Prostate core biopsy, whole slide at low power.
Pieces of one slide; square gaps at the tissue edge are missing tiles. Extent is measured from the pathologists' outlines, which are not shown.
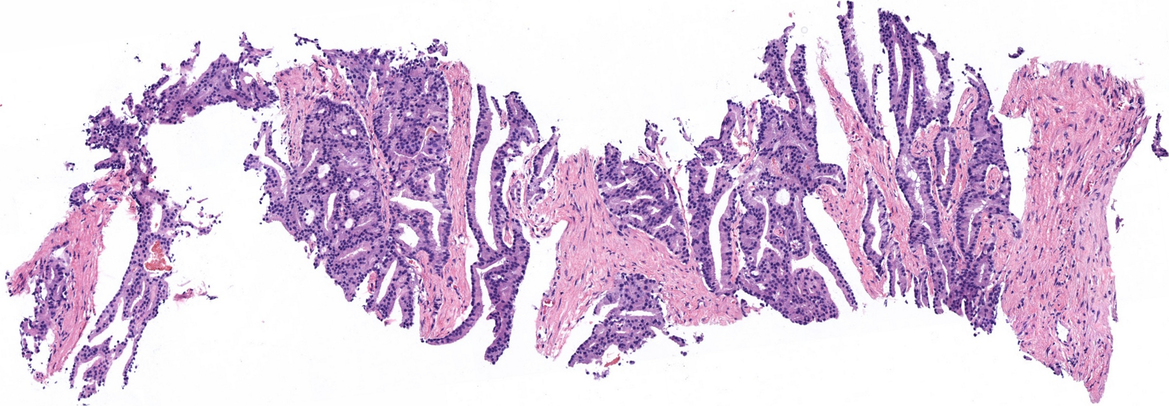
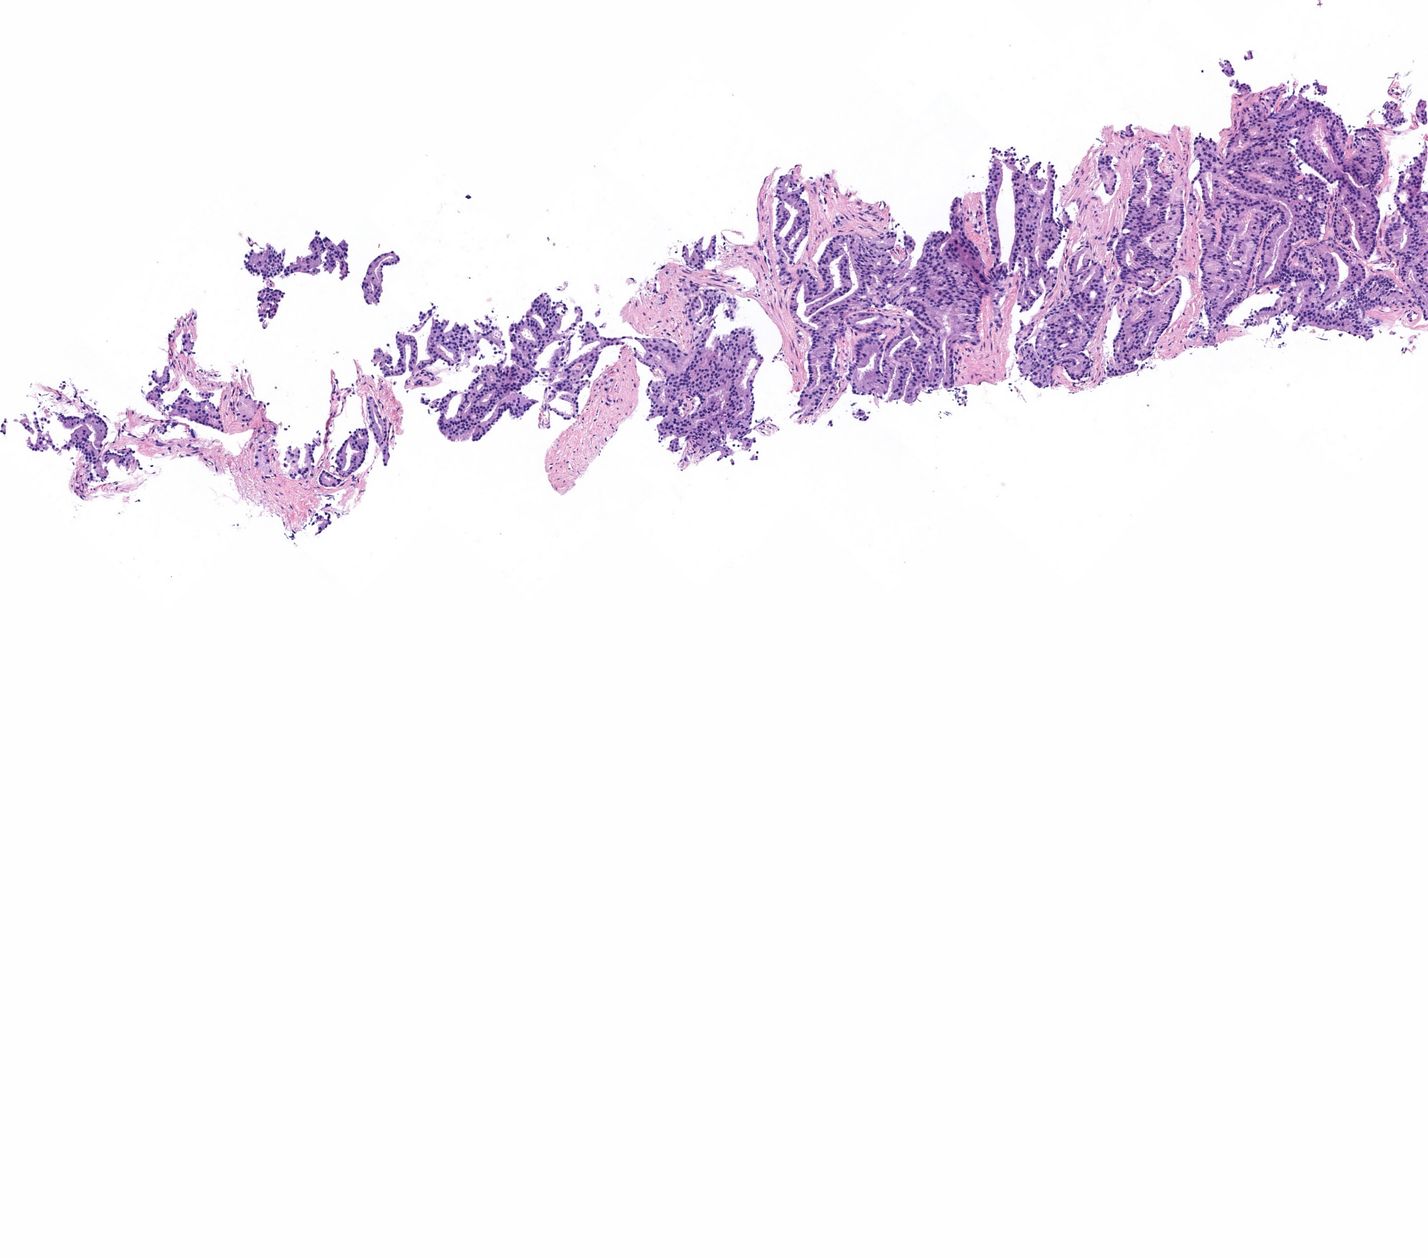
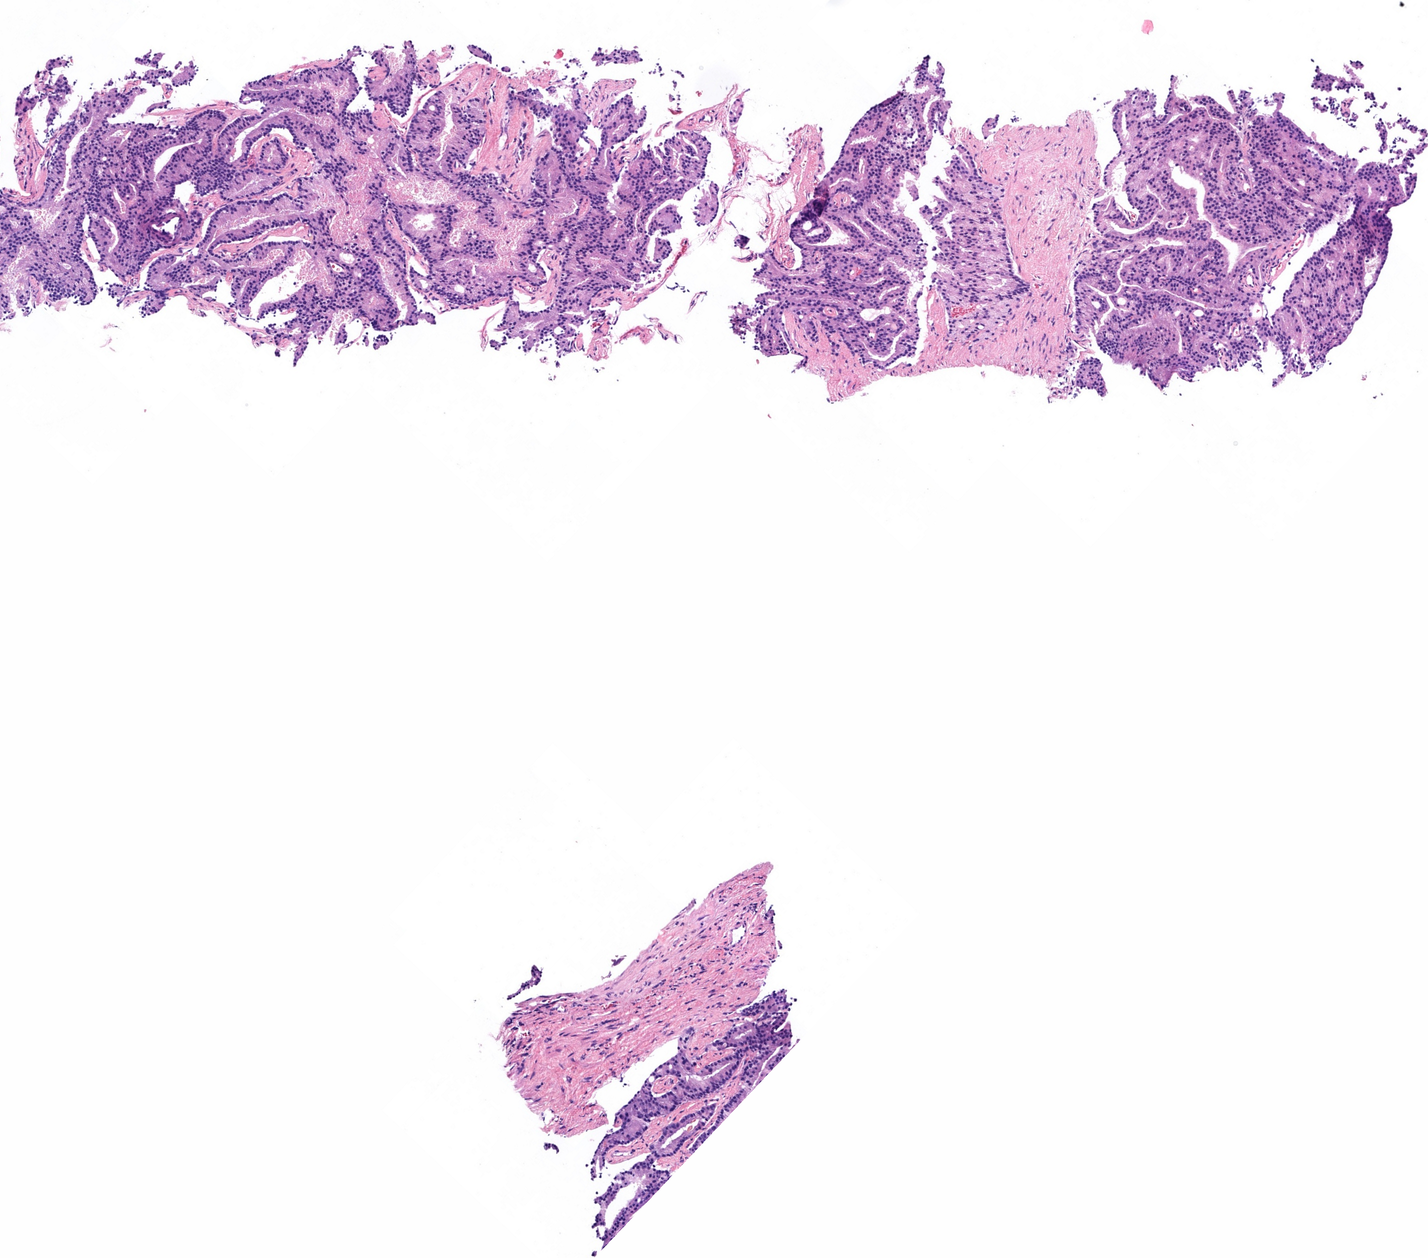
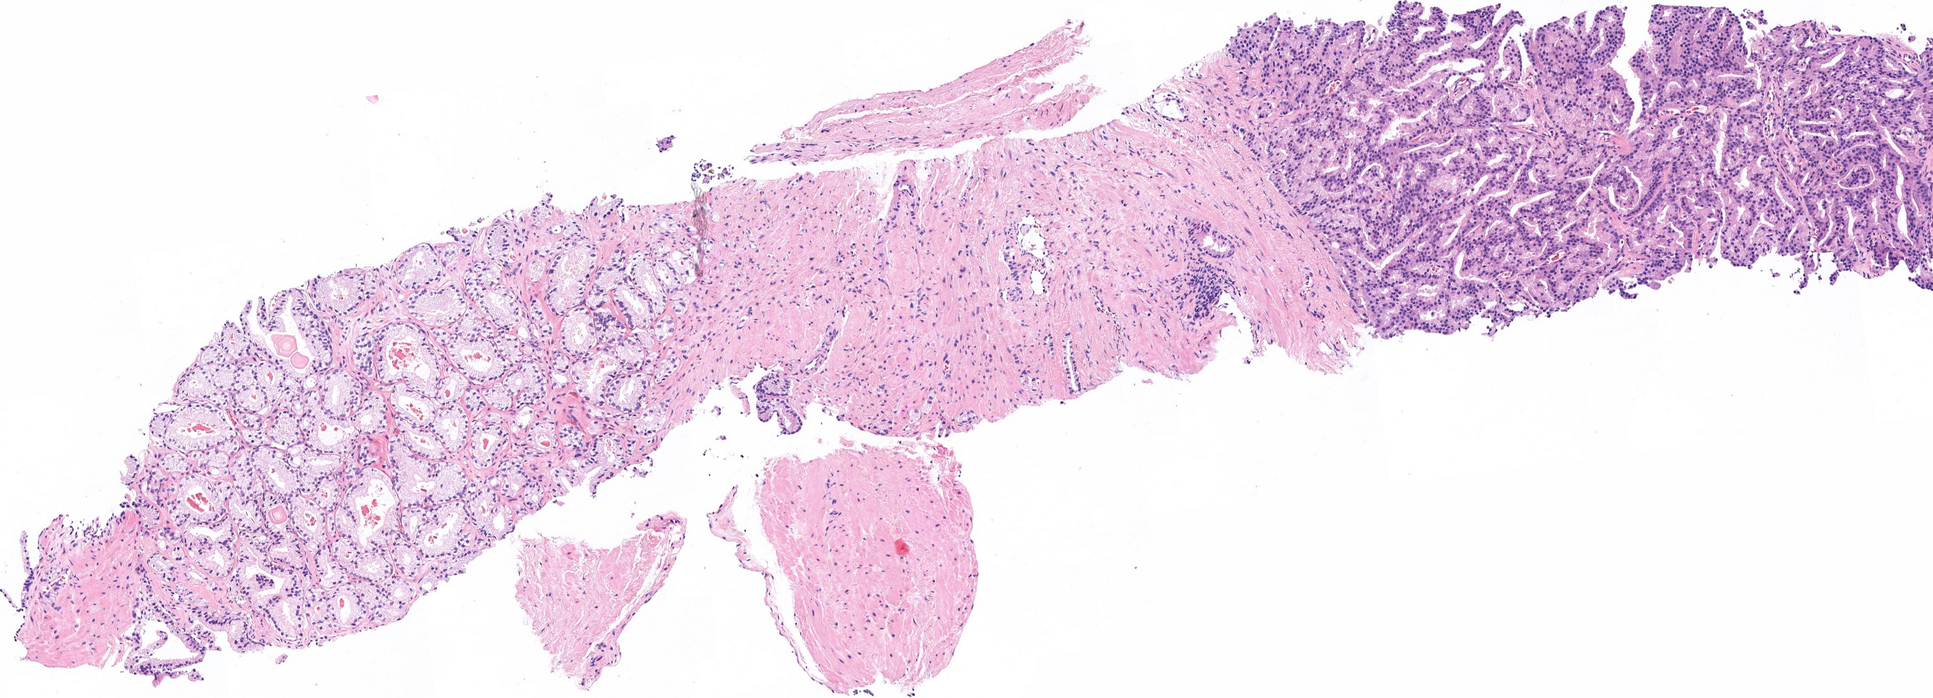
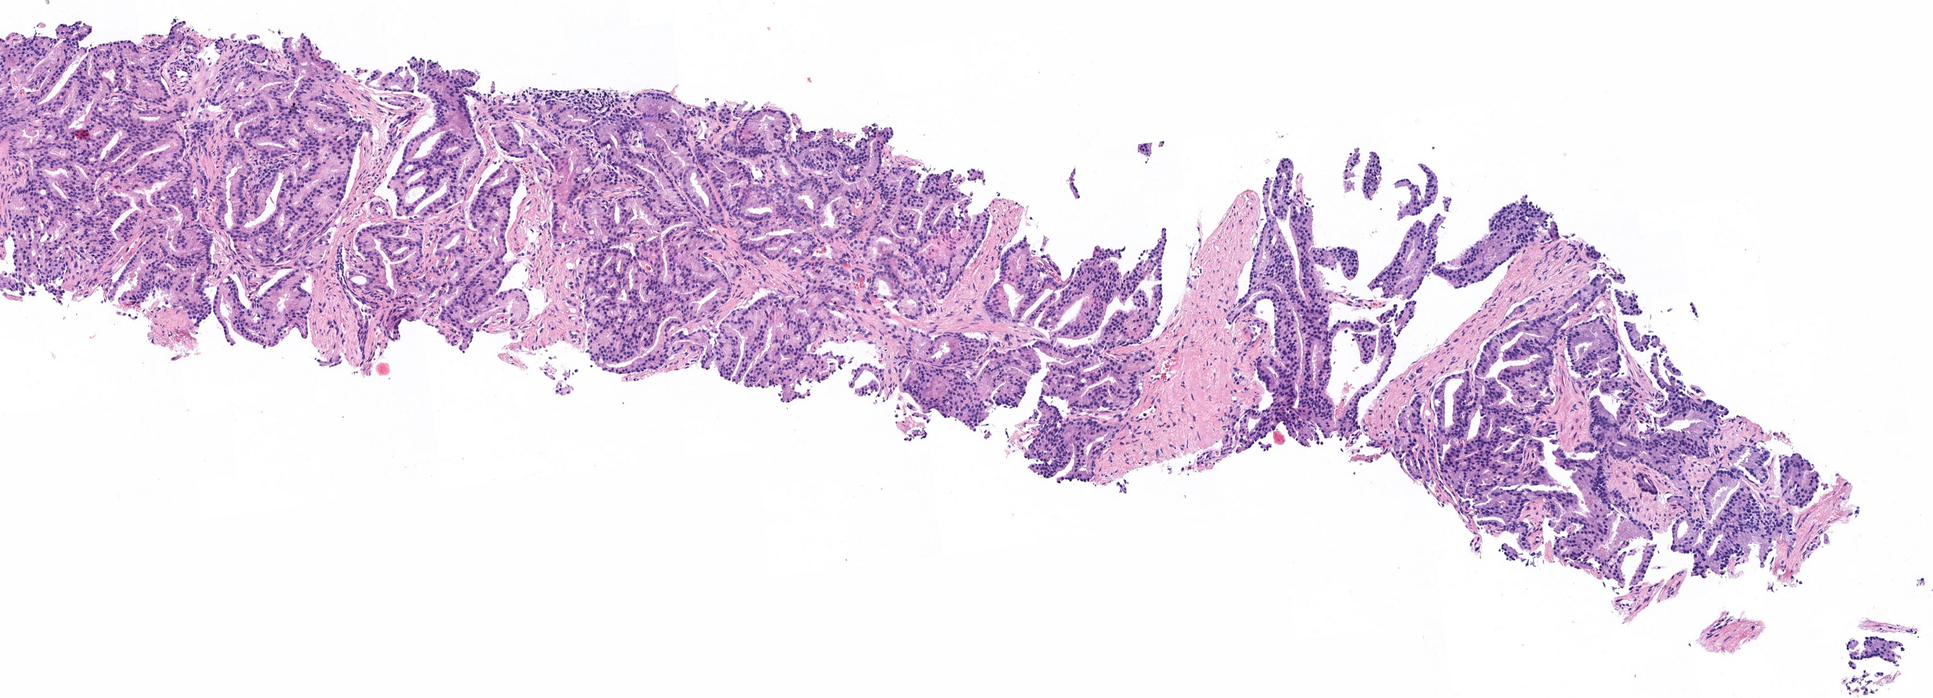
Adenocarcinoma of the prostate, Gleason score 4+3=7, grade group 3.
Carcinoma involves about 45% of the tissue.
Pattern 4 makes up about 85% of the tumor.
Cribriform pattern 4 is present.